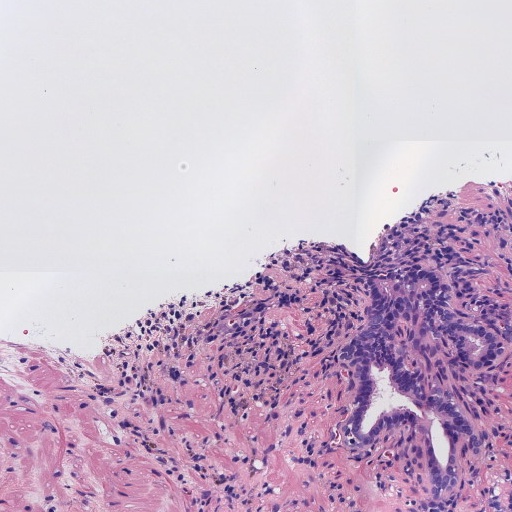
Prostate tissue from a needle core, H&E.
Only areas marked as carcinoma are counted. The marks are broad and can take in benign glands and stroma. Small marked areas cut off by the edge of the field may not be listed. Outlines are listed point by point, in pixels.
Benign prostatic tissue; no carcinoma.